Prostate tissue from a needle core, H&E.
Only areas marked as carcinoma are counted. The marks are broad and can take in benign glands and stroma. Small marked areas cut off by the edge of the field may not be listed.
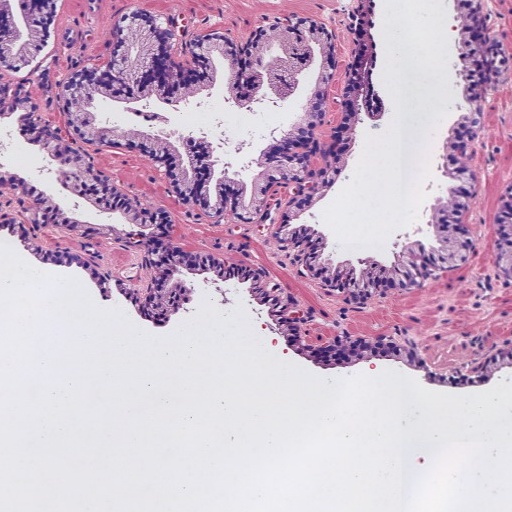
Benign prostatic tissue; no carcinoma.